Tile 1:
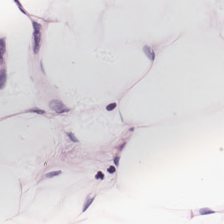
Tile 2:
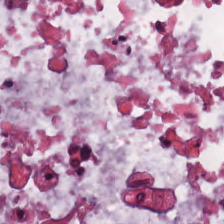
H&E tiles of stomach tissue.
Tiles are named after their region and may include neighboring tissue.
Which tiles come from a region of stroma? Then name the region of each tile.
None of them.
Tile 1: adipose tissue.
Tile 2: mucus.